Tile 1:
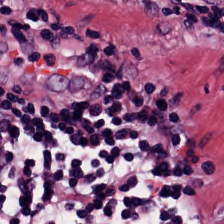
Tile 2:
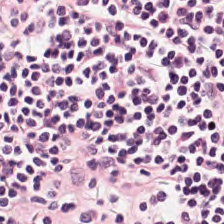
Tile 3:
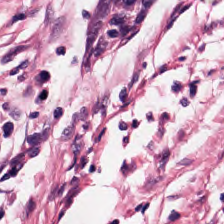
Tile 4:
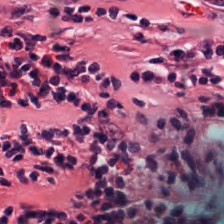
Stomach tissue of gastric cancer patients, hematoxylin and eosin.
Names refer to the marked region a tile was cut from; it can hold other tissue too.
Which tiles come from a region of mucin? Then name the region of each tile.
None of them.
Tile 1: lymphocyte aggregate.
Tile 2: lymphocyte aggregate.
Tile 3: stroma.
Tile 4: lymphocyte aggregate.